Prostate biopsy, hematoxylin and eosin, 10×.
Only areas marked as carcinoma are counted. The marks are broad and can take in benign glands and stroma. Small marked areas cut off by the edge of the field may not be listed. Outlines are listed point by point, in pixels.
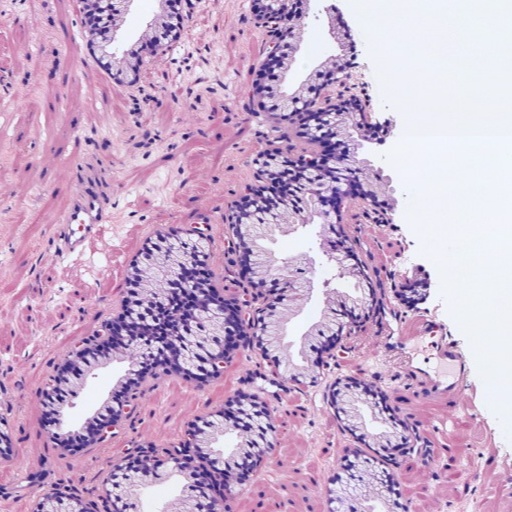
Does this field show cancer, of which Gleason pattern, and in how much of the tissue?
No carcinoma. Benign prostate.